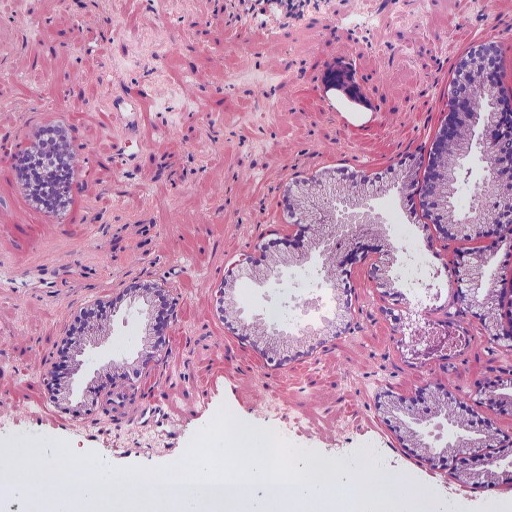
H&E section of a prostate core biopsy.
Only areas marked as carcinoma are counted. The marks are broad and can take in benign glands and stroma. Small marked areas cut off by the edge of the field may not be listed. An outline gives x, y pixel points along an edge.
Prostatic adenocarcinoma, Gleason pattern 3 in about 25% of the tissue.
Pattern 3:
276,195 274,225 214,273 204,301 213,338 251,372 314,360 362,325 361,269 402,360 431,370 376,392 375,425 462,487 511,488 511,238 463,263 431,249 414,219 427,142 389,160 336,157